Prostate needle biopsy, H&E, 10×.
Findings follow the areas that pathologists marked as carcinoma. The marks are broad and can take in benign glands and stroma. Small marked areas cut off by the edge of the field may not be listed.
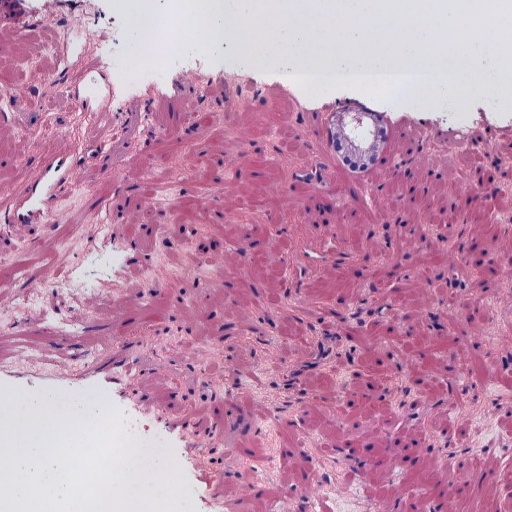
No carcinoma. Benign prostate.